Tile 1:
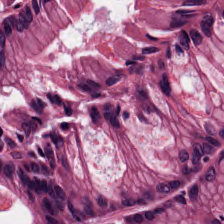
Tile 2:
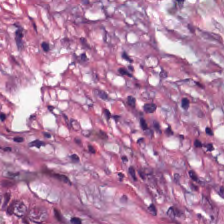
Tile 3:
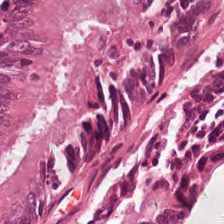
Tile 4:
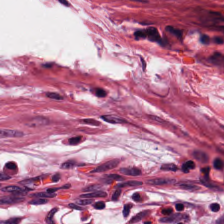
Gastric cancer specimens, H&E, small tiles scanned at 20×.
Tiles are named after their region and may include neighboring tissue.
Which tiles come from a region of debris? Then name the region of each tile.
None of them.
Tile 1: normal gastric mucosa.
Tile 2: stroma.
Tile 3: tumor epithelium.
Tile 4: stroma.